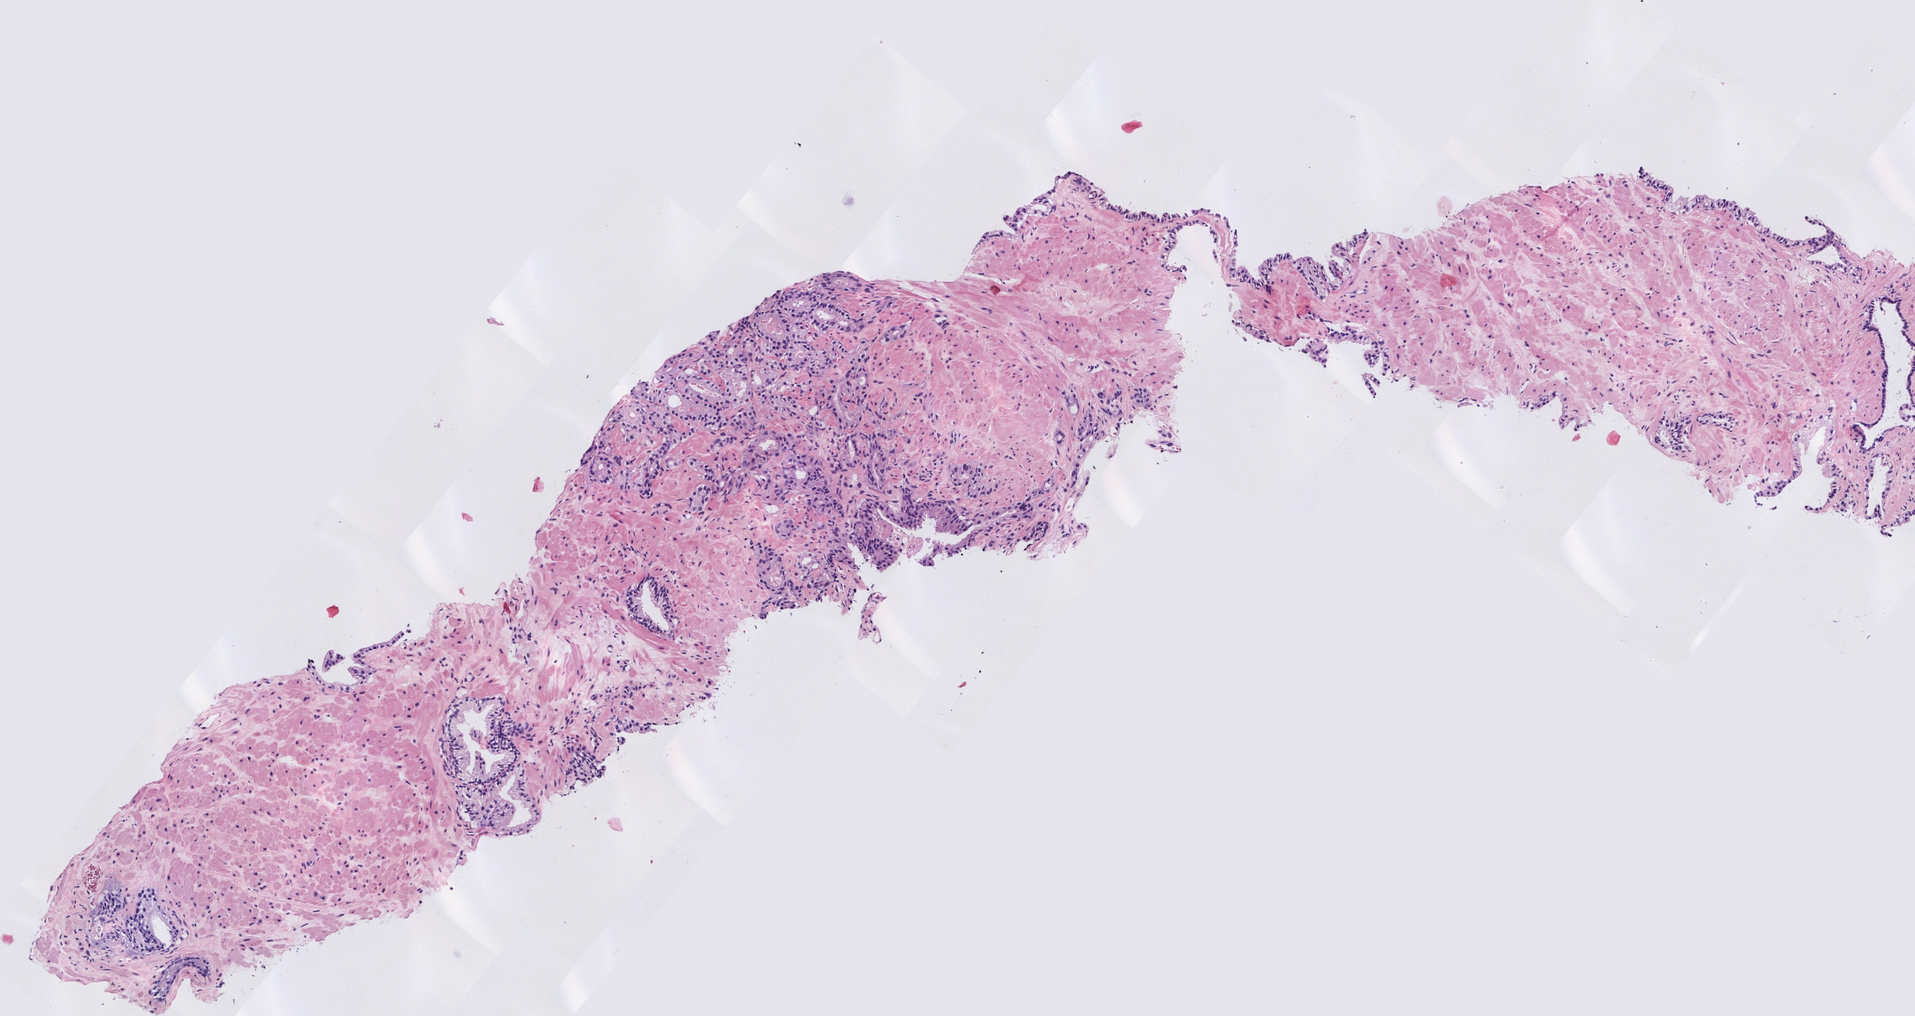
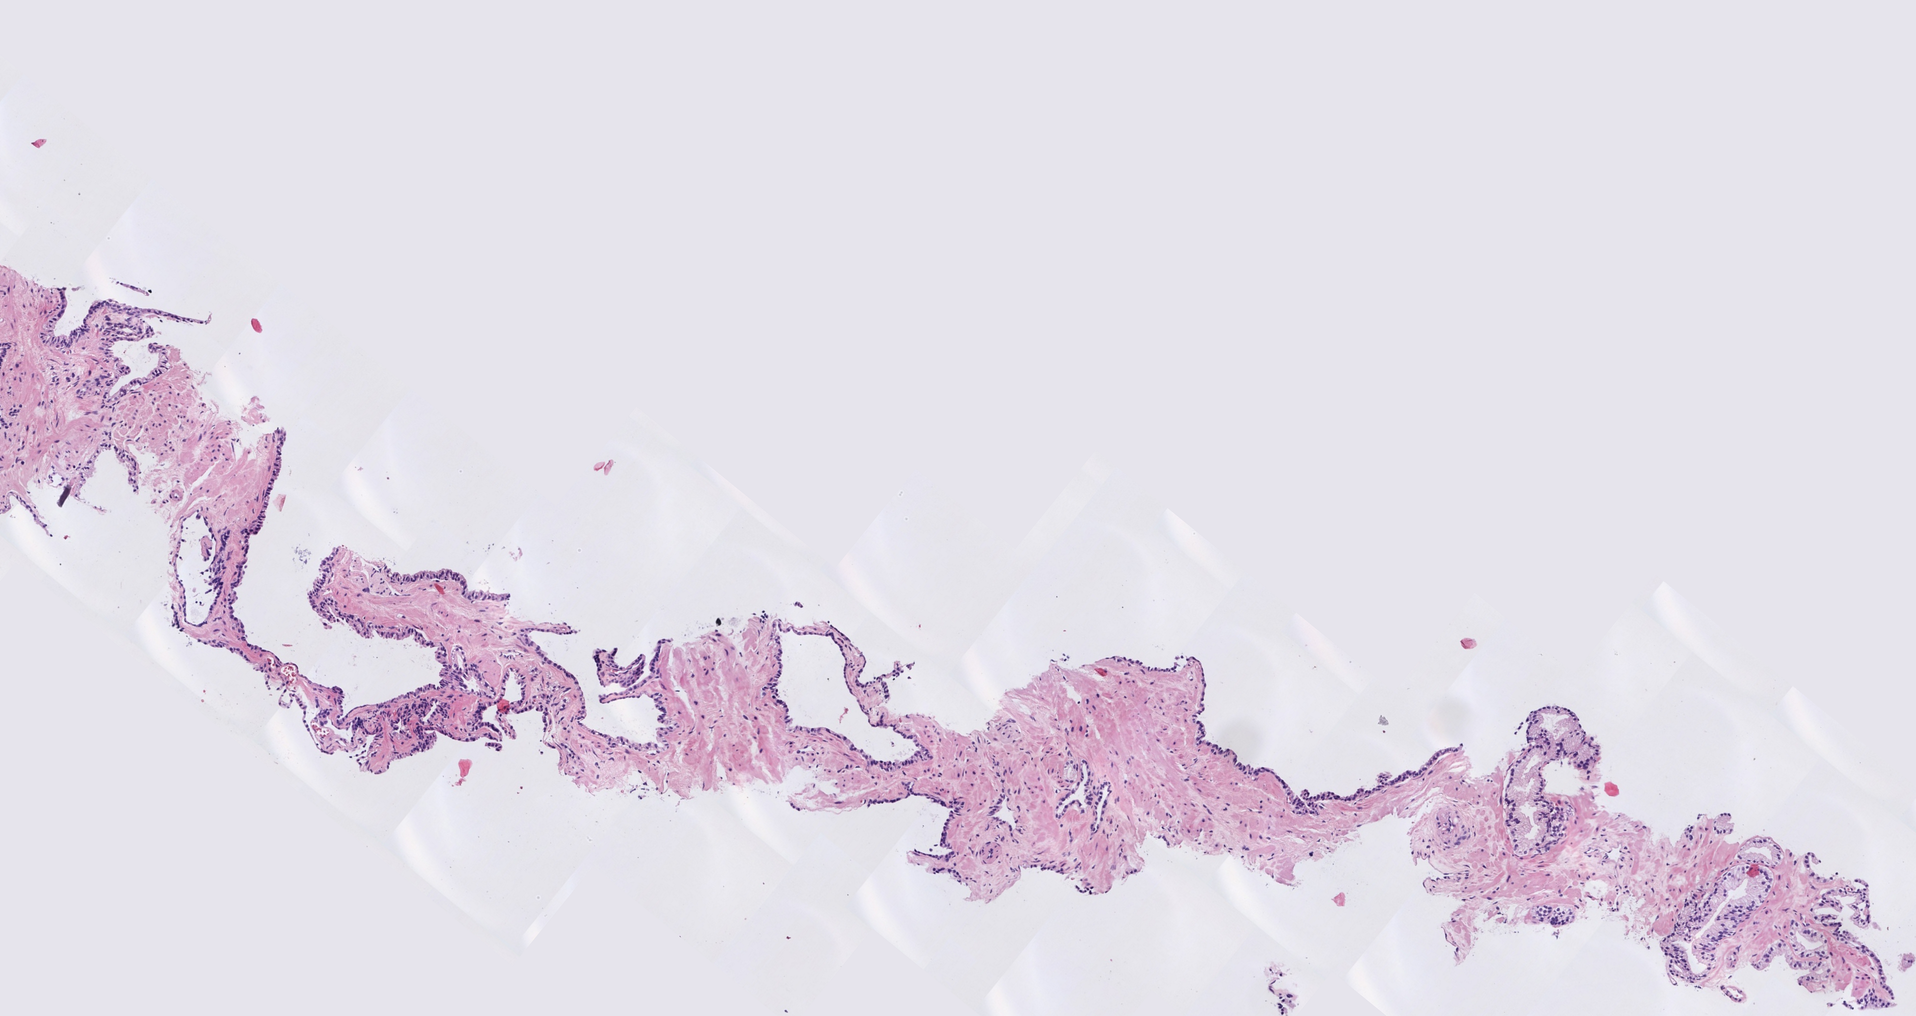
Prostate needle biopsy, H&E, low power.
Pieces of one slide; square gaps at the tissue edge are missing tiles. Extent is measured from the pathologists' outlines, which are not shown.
Adenocarcinoma of the prostate. The tumor in these pieces is Gleason pattern 4 and involves about 10% of the tissue.
The biopsy was reported as Gleason score 4+3=7, grade group 3.